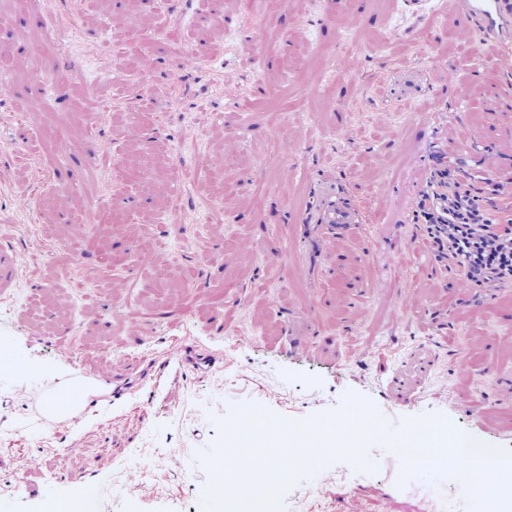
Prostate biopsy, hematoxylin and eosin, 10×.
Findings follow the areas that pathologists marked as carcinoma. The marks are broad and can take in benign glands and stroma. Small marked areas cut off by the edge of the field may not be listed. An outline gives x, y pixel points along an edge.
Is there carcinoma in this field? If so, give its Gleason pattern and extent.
No carcinoma. Benign prostate.